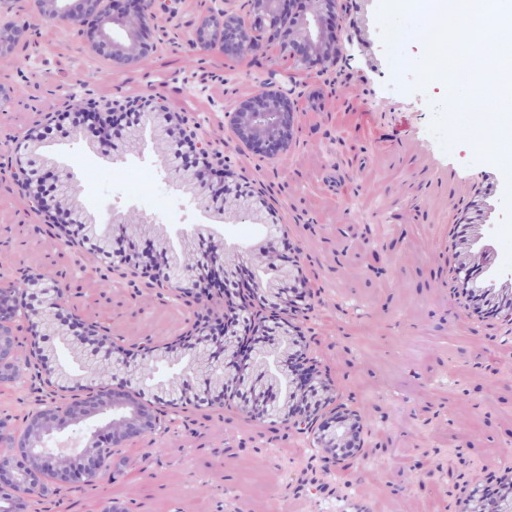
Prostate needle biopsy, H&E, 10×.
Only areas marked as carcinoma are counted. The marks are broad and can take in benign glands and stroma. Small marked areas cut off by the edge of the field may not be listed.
Diagnosis: prostatic adenocarcinoma
Gleason pattern 3: about 20% of the tissue